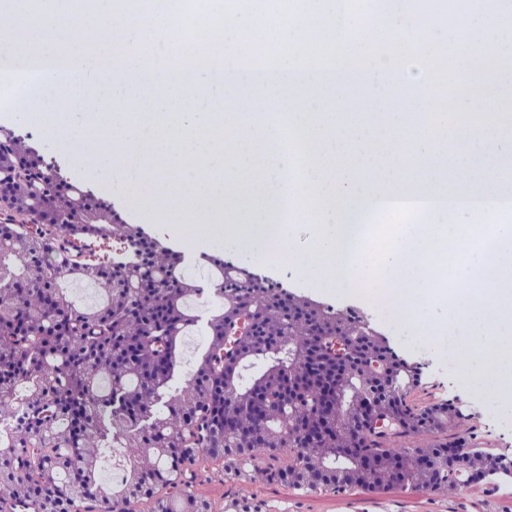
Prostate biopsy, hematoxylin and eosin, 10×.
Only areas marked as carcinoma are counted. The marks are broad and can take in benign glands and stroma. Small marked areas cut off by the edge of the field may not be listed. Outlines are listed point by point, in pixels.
Adenocarcinoma of the prostate, Gleason pattern 4 in nearly all of the tissue.
Pattern 4:
0,138 0,511 208,511 205,475 275,488 217,511 511,511 511,479 300,491 298,475 453,483 505,447 365,318 204,250 213,281 189,281 170,234 65,190